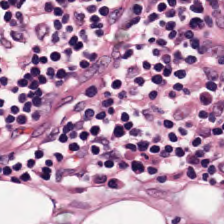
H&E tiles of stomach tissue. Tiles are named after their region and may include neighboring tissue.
Tissue class: lymphocyte aggregate.